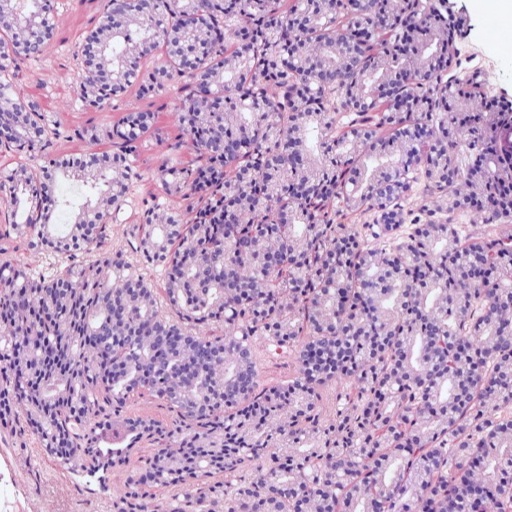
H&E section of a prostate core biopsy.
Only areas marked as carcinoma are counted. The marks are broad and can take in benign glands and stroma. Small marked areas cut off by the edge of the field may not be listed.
Prostatic adenocarcinoma, Gleason pattern 4 in about 85% of the tissue.
No cribriform glands.